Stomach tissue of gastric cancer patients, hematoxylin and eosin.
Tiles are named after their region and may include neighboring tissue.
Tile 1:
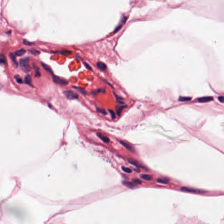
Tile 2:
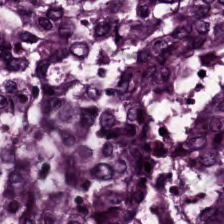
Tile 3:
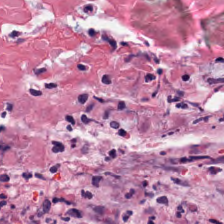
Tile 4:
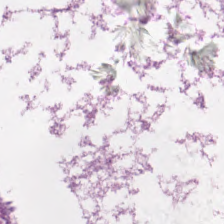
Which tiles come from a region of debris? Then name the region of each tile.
Tile 3.
Tile 1: adipose tissue.
Tile 2: tumor epithelium.
Tile 3: debris.
Tile 4: mucin.